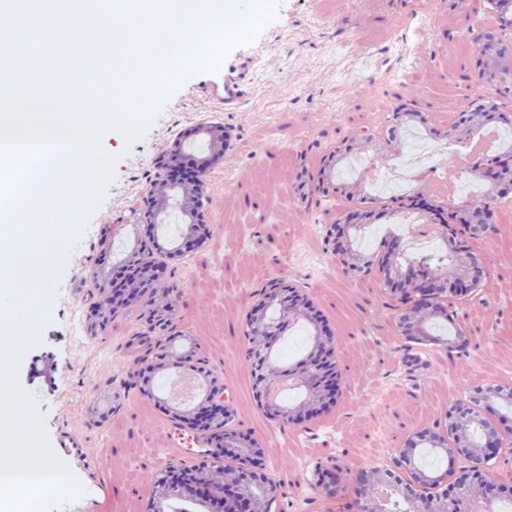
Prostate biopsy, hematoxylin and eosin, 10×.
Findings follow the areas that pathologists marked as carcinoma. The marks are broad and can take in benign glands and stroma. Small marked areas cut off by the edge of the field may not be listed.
Prostatic adenocarcinoma, Gleason pattern 4 in about 55% of the tissue.